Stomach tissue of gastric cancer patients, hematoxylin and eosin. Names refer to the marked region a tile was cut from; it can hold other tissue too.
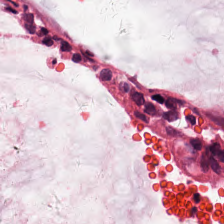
Tissue type: mucin.
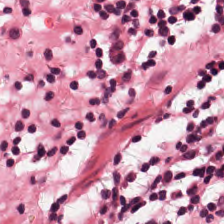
Tissue type: lymphocyte aggregate.
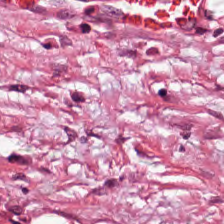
Tissue type: stroma.
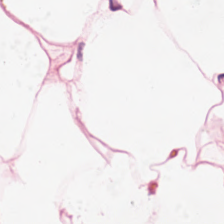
Tissue type: adipose tissue.